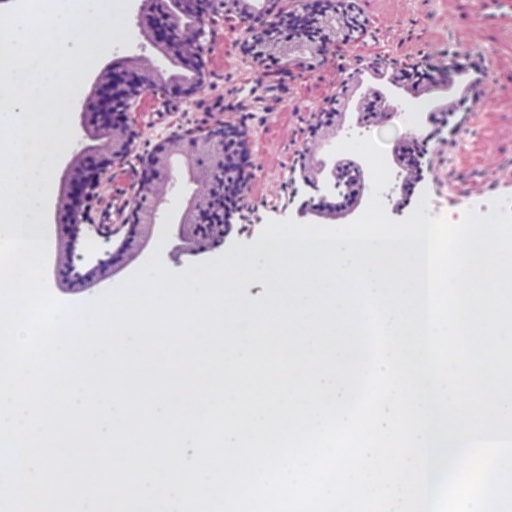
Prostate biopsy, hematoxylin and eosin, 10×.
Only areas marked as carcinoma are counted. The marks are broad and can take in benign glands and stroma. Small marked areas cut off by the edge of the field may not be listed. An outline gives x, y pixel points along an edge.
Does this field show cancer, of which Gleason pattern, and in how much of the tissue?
Benign prostatic tissue; no carcinoma.